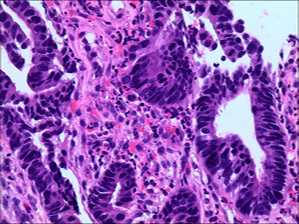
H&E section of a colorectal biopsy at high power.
Diagnosis: adenocarcinoma.